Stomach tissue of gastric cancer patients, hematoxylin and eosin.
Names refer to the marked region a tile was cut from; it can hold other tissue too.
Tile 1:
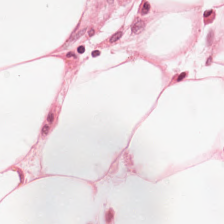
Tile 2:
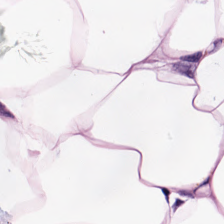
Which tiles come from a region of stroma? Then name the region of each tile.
None of them.
Tile 1: adipose tissue.
Tile 2: adipose tissue.